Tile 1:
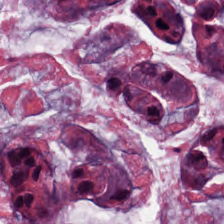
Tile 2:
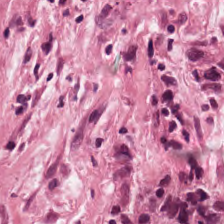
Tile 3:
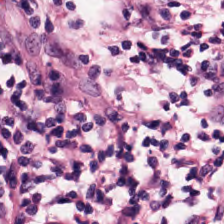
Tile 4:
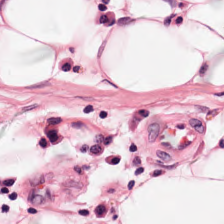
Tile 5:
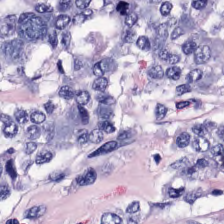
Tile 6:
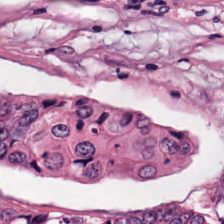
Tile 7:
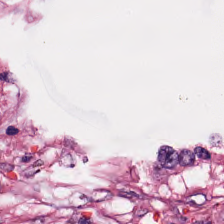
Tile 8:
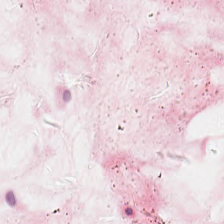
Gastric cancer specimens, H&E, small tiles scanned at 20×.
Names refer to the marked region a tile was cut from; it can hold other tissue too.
Tile 1: tumor epithelium.
Tile 2: stroma.
Tile 3: lymphocyte aggregate.
Tile 4: adipose tissue.
Tile 5: tumor epithelium.
Tile 6: tumor epithelium.
Tile 7: mucus.
Tile 8: mucus.